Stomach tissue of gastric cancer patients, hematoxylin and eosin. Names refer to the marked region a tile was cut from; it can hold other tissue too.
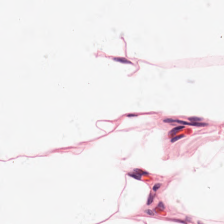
Tissue class: adipose tissue.
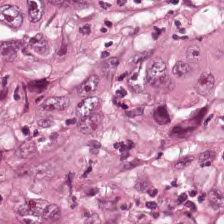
Tissue class: tumor epithelium.
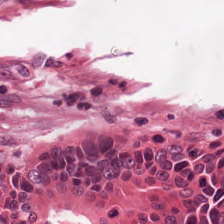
Tissue class: tumor epithelium.
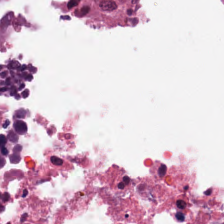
Tissue class: debris.